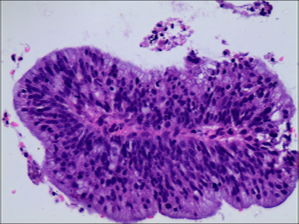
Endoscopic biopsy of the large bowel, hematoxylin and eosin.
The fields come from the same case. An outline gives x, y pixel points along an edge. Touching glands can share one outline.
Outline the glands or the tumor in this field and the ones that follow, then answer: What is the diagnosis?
Tumor in the picture above:
(14, 86) (15, 109) (46, 151) (45, 175) (115, 221) (154, 210) (201, 218) (222, 199) (239, 210) (270, 207) (298, 178) (298, 151) (286, 149) (295, 108) (257, 59) (191, 52) (181, 68) (143, 72) (87, 46) (63, 48)
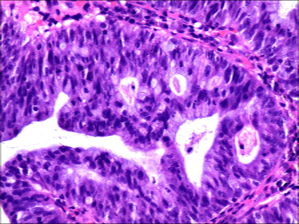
Tumor in the picture above:
(0, 12) (0, 205) (11, 223) (203, 223) (280, 157) (275, 100) (214, 51) (173, 38) (168, 50) (145, 29) (128, 38) (103, 22) (22, 45)
(152, 0) (152, 6) (156, 9) (175, 5) (190, 13) (199, 11) (206, 19) (219, 25) (227, 16) (238, 18) (241, 21) (239, 29) (244, 31) (246, 38) (255, 42) (255, 49) (265, 55) (278, 81) (285, 85) (291, 96) (298, 97) (296, 0)
(298, 194) (292, 198) (285, 199) (273, 207) (265, 208) (265, 223) (298, 223)
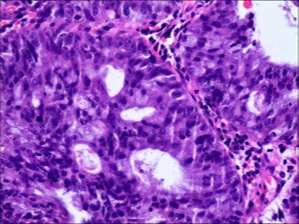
Tumor in the picture above:
(0, 37) (0, 223) (237, 223) (236, 170) (145, 45)
(35, 6) (46, 5) (57, 16) (77, 19) (84, 17) (92, 20) (101, 8) (113, 9) (117, 17) (121, 13) (127, 14) (130, 9) (138, 9) (147, 18) (157, 19) (172, 12) (180, 0) (37, 0)
(216, 0) (216, 9) (200, 16) (203, 31) (196, 45) (183, 52) (186, 71) (228, 120) (263, 135) (278, 129) (278, 137) (289, 143) (298, 132) (298, 73) (275, 66) (264, 76) (258, 70) (241, 74) (224, 62) (226, 52) (250, 42) (252, 14) (240, 19) (236, 0)
Adenocarcinoma.